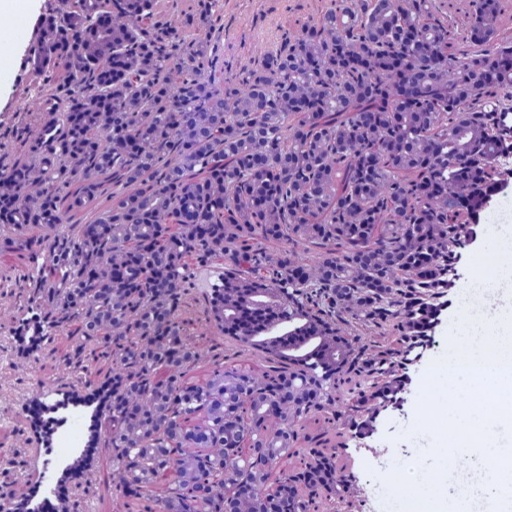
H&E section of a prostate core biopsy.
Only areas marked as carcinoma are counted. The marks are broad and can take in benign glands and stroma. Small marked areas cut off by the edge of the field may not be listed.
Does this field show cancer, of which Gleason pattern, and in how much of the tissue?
Yes: adenocarcinoma, Gleason patterns 4 and 5.
Pattern 4 in about 70% and pattern 5 in about 10% of the tissue.
Cribriform glands are present.